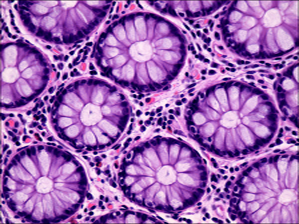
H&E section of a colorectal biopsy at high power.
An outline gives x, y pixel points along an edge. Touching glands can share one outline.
Glands:
(26, 40) (0, 44) (0, 106) (21, 106) (34, 99) (47, 83) (48, 69) (41, 53)
(28, 146) (5, 166) (3, 191) (11, 208) (30, 223) (58, 223) (81, 207) (88, 196) (85, 173) (67, 151)
(24, 25) (37, 36) (70, 43) (83, 39) (102, 20) (111, 0) (19, 0)
(103, 79) (75, 81) (61, 88) (52, 103) (52, 118) (59, 136) (77, 151) (113, 143) (127, 121) (128, 102)
(114, 19) (94, 44) (95, 66) (129, 90) (158, 92) (184, 64) (184, 35) (162, 17) (148, 12)
(94, 222) (94, 223) (163, 223) (160, 219) (154, 216) (147, 216) (143, 213) (138, 212) (134, 213) (127, 210) (121, 210) (111, 214) (105, 214)
(155, 136) (124, 158) (119, 173) (122, 190) (129, 200) (150, 211) (176, 212) (203, 194) (206, 165) (185, 143)
(149, 1) (153, 8) (172, 16) (175, 16) (179, 12) (182, 12) (188, 16) (199, 16) (213, 13) (220, 6) (228, 3) (230, 0)
(228, 79) (198, 93) (186, 121) (188, 135) (207, 150) (234, 156) (270, 141) (277, 112) (271, 98) (252, 83)
(220, 17) (222, 38) (245, 58) (278, 56) (298, 47) (298, 0) (235, 0)
(298, 153) (285, 158) (279, 155) (262, 158) (247, 168) (231, 194) (229, 216) (239, 218) (241, 223) (298, 223)
(297, 63) (285, 67) (277, 74) (278, 77) (274, 82) (274, 90) (279, 108) (298, 127)
This is normal mucosa.